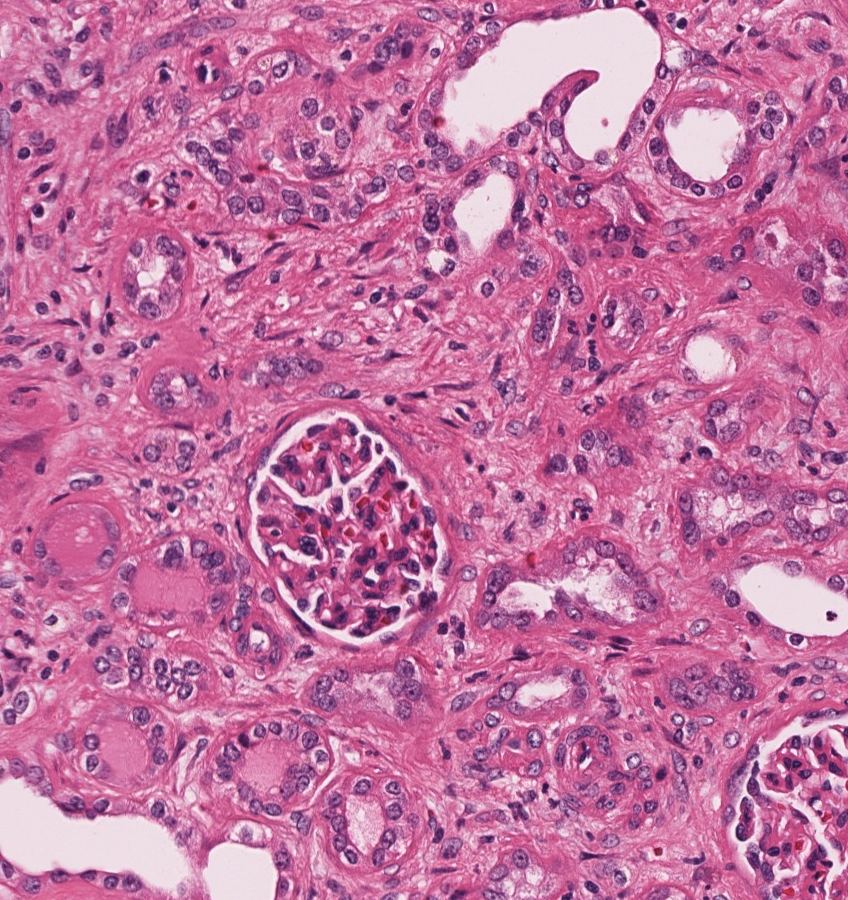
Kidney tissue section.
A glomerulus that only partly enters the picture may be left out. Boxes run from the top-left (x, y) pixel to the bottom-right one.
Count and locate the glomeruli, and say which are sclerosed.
2 glomeruli, none sclerosed.
Normal:
- (235, 406) to (459, 667)
- (709, 704) to (847, 899) (cut by the edge)